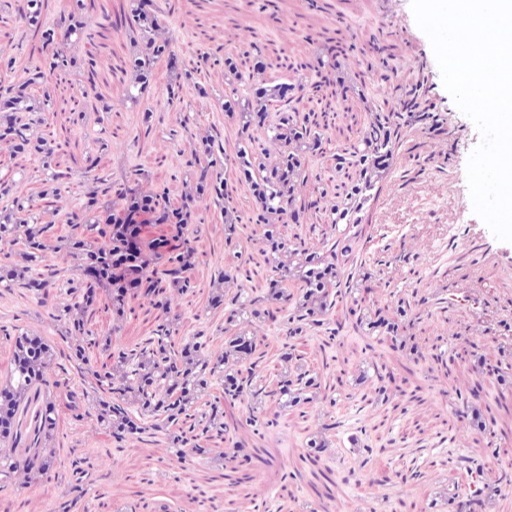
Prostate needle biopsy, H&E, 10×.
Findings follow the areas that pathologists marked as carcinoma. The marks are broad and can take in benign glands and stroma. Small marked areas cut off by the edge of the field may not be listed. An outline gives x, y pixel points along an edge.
Diagnosis: prostatic adenocarcinoma
Gleason pattern 5: nearly all of the tissue
Pattern 5:
0,0 0,511 511,511 511,254 469,216 390,1